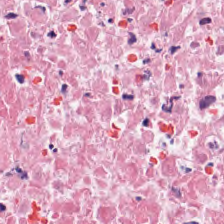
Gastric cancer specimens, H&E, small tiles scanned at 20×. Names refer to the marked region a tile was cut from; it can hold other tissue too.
Tissue class: debris.
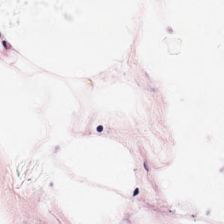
Tissue class: adipose tissue.